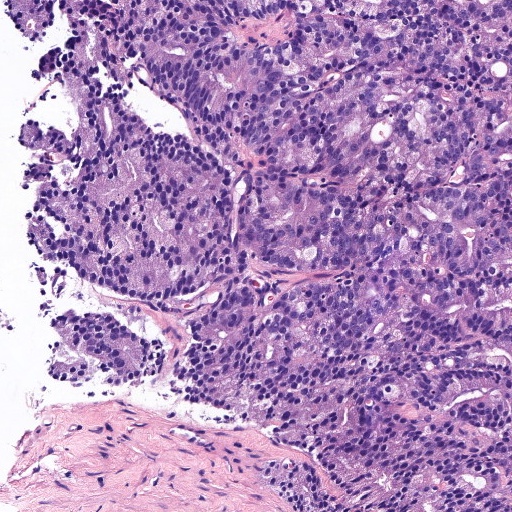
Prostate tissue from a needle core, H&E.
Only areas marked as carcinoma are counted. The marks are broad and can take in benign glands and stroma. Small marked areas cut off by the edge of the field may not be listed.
Adenocarcinoma of the prostate, Gleason pattern 4 in about 75% of the tissue.
There is a cribriform component.